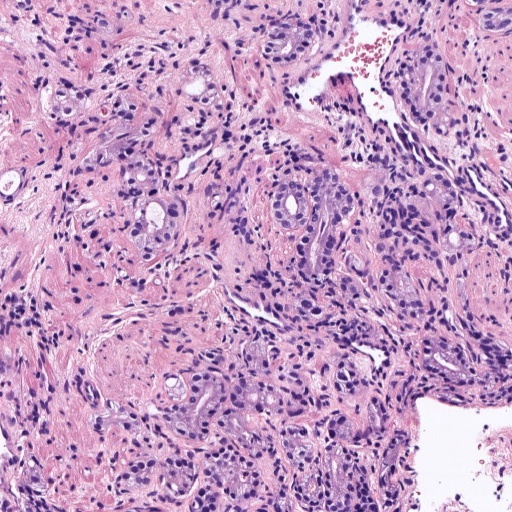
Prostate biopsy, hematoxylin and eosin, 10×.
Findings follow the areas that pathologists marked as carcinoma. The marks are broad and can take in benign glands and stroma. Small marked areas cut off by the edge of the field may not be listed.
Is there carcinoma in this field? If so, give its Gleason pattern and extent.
Yes: adenocarcinoma, Gleason patterns 4 and 3.
Pattern 4 in about 20% and pattern 3 in under 5% of the tissue.
Cribriform pattern: absent.